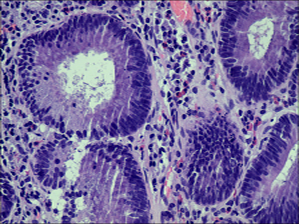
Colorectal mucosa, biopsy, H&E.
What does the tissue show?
Low-grade intraepithelial neoplasia.